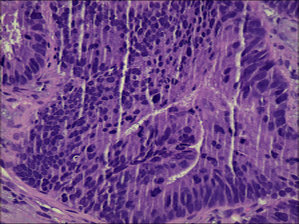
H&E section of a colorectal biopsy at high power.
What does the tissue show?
Adenocarcinoma.